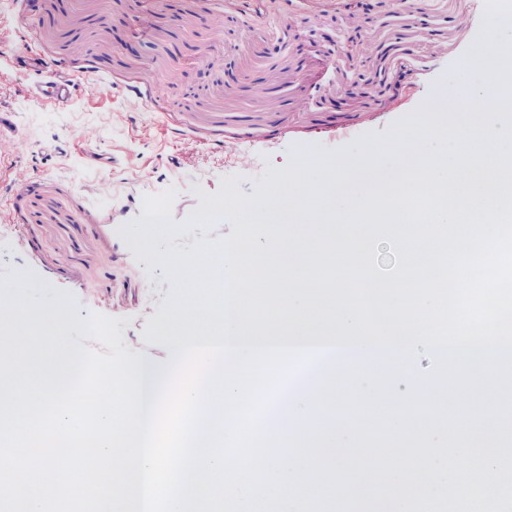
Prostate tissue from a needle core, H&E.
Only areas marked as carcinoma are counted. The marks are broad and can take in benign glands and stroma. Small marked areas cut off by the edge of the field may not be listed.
Benign prostatic tissue; no carcinoma.